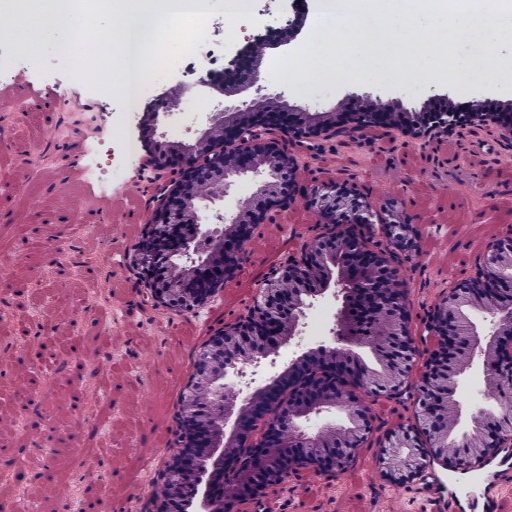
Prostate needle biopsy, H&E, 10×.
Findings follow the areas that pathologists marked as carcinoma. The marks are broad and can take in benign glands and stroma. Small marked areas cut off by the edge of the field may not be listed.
No carcinoma. Benign prostate.